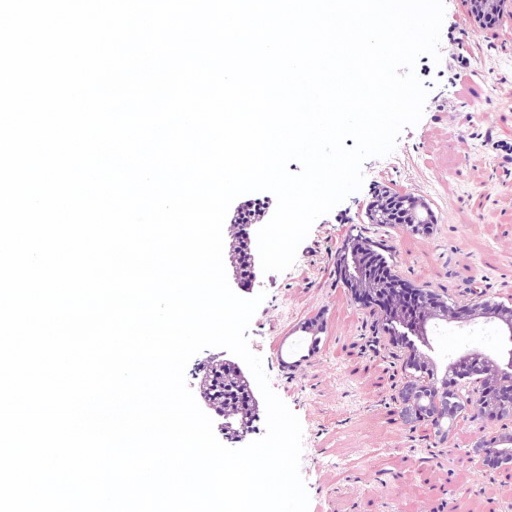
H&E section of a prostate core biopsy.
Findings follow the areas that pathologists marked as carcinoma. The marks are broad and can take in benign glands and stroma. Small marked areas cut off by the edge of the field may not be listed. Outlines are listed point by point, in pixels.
Adenocarcinoma, Gleason pattern 3 in about 10% of the tissue.
Pattern 3:
398,384 390,412 392,429 402,436 415,436 424,429 437,451 459,456 484,471 511,472 511,385 483,379 437,392 415,375